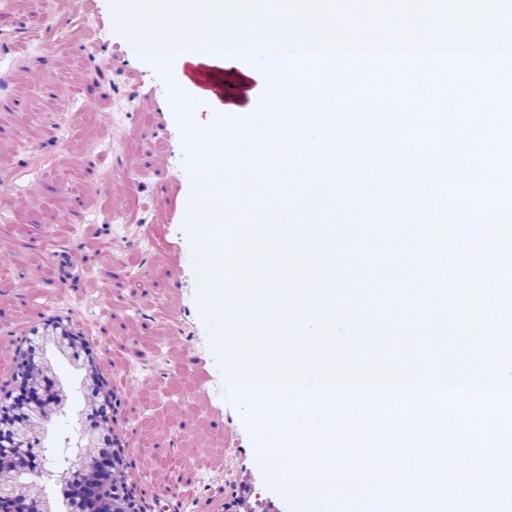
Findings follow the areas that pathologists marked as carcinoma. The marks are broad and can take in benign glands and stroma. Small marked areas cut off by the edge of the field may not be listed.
Prostate needle biopsy, H&E, 10×.
Benign prostatic tissue; no carcinoma.